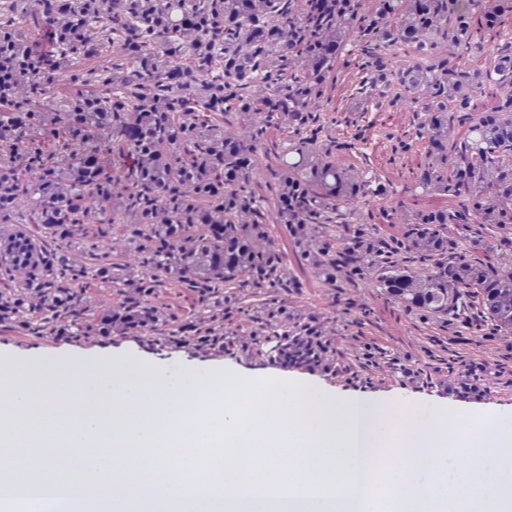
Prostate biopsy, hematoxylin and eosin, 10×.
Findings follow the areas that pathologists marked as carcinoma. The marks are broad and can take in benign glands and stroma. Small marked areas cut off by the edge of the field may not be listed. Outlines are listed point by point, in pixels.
Prostatic adenocarcinoma, Gleason pattern 5 in nearly all of the tissue.
Pattern 5:
(0, 0) (0, 332) (511, 386) (511, 0)